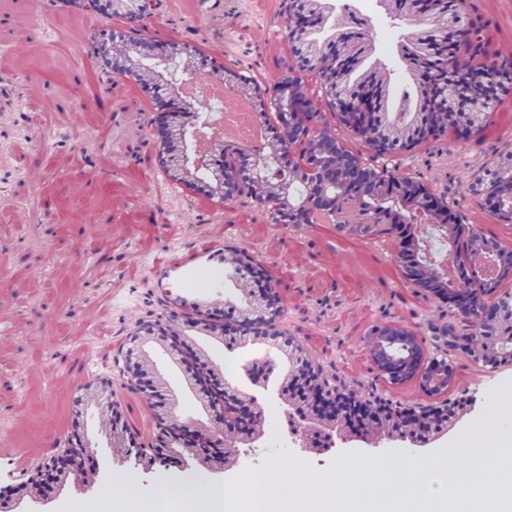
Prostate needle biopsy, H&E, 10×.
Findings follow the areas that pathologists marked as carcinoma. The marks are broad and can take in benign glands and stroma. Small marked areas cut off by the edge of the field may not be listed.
Prostatic adenocarcinoma, Gleason pattern 4 in about 15% and pattern 3 in about 5% of the tissue.